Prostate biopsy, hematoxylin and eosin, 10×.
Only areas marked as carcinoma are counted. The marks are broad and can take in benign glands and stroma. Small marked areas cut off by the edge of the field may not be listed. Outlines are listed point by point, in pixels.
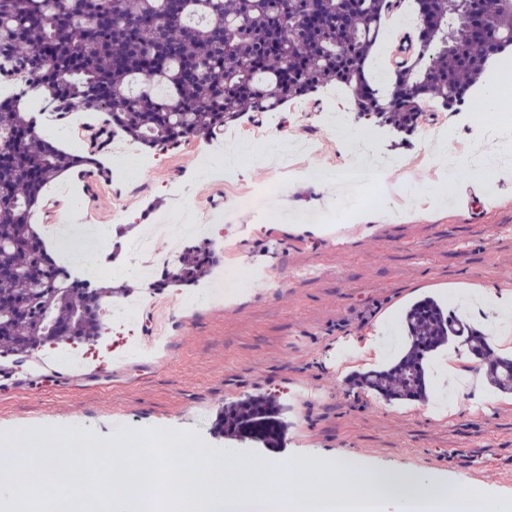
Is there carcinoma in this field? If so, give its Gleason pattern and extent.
Yes: adenocarcinoma, Gleason pattern 4.
Pattern 4 in about 50% of the tissue.
Cribriform glands are present.
Pattern 4:
(0, 383) (32, 358) (60, 365) (96, 347) (78, 285) (49, 260) (54, 181) (249, 134) (325, 82) (350, 85) (394, 147) (456, 122) (474, 75) (511, 53) (511, 0) (0, 0)
(295, 406) (280, 403) (274, 393) (244, 397) (223, 405) (216, 412) (209, 434) (217, 441) (236, 437) (242, 441) (258, 442) (273, 453) (285, 451) (289, 437) (284, 422) (297, 416) (283, 418) (279, 415) (291, 411)
(344, 377) (351, 396) (350, 402) (357, 402) (356, 394) (361, 389) (369, 387) (377, 390) (391, 401) (418, 400) (428, 405) (430, 392) (423, 361) (425, 354) (435, 347) (443, 347) (448, 344) (450, 334) (465, 334) (470, 350) (481, 360) (489, 381) (501, 392) (511, 394) (511, 360) (495, 356) (482, 335) (463, 323) (451, 309) (446, 311) (444, 319) (437, 304) (427, 298) (414, 304) (405, 315) (405, 325) (411, 336) (411, 342) (403, 360) (394, 369) (373, 374) (350, 372)